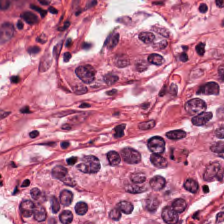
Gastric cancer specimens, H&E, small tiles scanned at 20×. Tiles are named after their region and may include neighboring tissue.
Region of tumor epithelium.
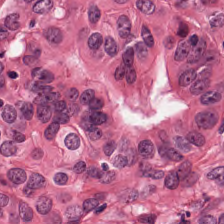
Region of tumor epithelium.
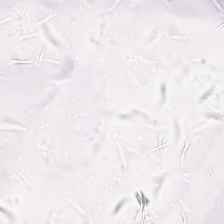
Region of mucus.
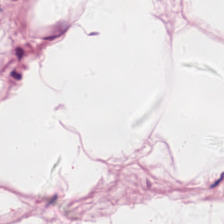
Region of adipose tissue.